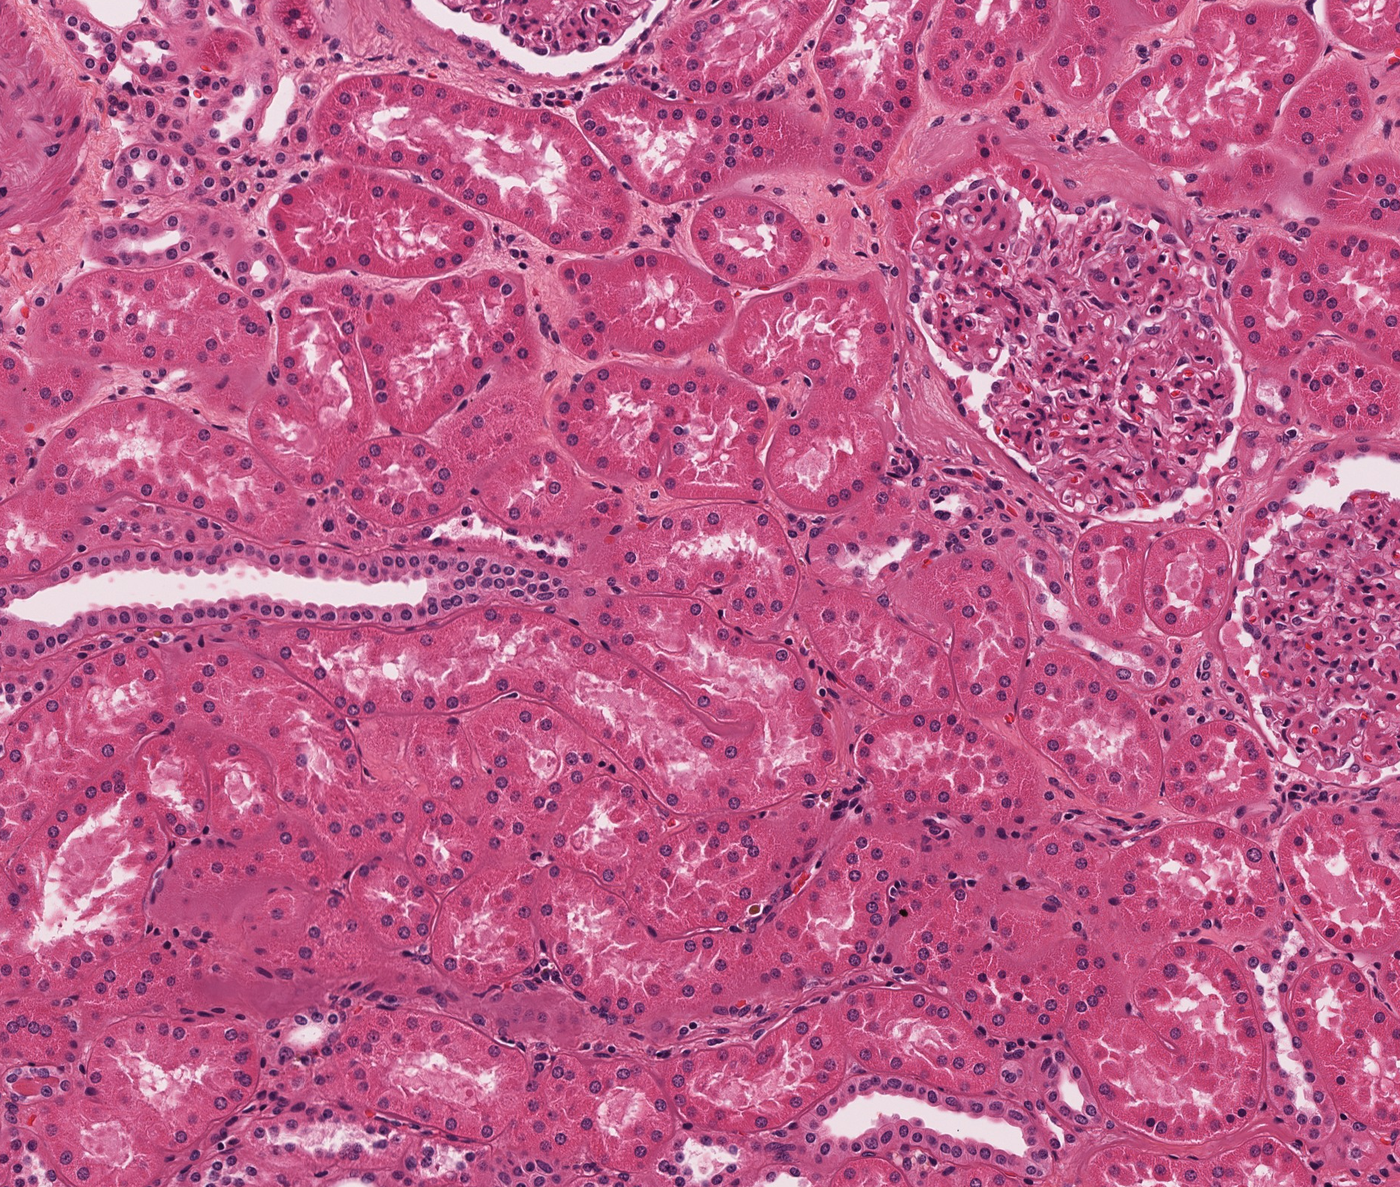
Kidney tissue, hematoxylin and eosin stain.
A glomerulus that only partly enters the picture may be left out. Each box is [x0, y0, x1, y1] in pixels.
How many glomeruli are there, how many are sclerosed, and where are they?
2 glomeruli, none sclerosed.
Normal:
- [901, 151, 1272, 542]
- [1216, 429, 1399, 788] (cut by the edge)